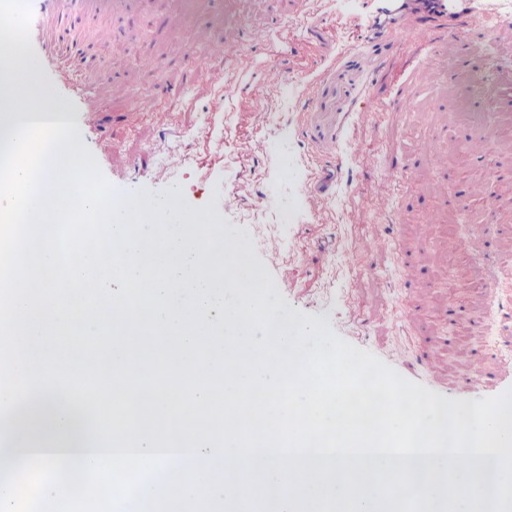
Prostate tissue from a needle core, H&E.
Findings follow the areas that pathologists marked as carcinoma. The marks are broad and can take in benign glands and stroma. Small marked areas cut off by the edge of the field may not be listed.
Benign prostatic tissue; no carcinoma.